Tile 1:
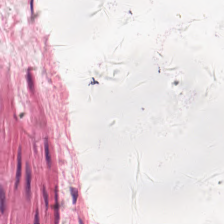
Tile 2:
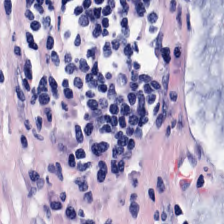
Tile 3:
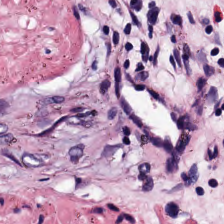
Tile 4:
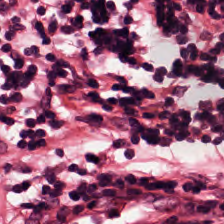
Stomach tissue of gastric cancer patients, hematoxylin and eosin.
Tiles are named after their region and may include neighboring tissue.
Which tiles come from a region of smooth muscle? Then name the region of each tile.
None of them.
Tile 1: mucin.
Tile 2: lymphocyte aggregate.
Tile 3: stroma.
Tile 4: lymphocyte aggregate.